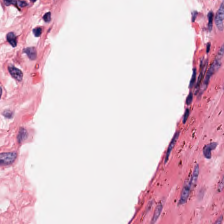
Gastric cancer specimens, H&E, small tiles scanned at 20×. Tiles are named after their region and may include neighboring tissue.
Region of smooth muscle.
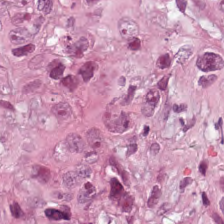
Region of tumor epithelium.
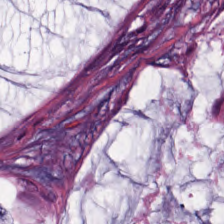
Region of mucin.
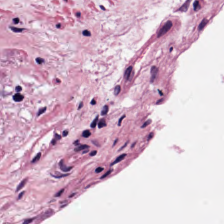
Region of stroma.
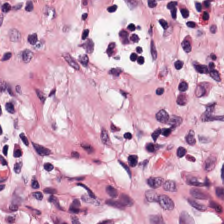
Region of stroma.
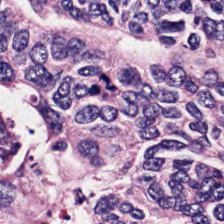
Region of tumor epithelium.
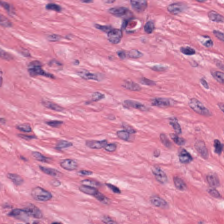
Region of smooth muscle.
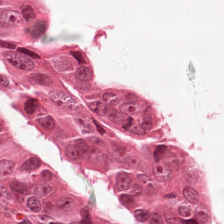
Region of tumor epithelium.